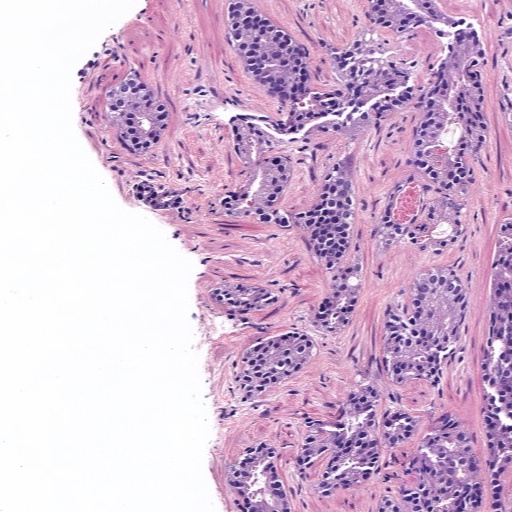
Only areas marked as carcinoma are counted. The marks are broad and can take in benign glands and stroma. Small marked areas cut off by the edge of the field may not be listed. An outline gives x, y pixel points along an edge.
H&E section of a prostate core biopsy.
Adenocarcinoma of the prostate, Gleason pattern 4 in about 80% of the tissue.
No cribriform glands.
Pattern 4:
221,0 204,60 236,108 190,126 234,216 209,283 234,511 511,511 511,0